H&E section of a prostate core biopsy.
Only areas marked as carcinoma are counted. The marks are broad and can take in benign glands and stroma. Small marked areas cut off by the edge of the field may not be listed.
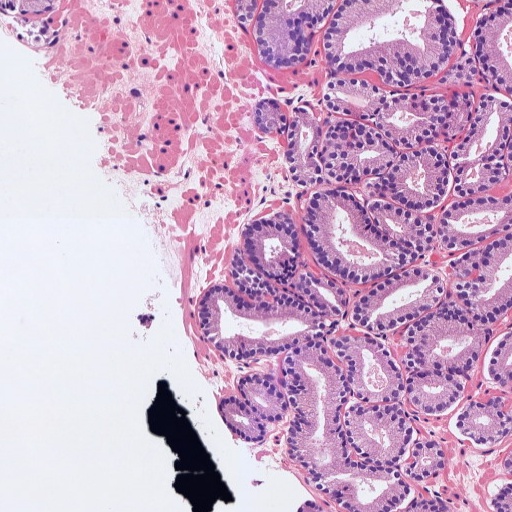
Adenocarcinoma, Gleason pattern 3 in about 75% of the tissue.